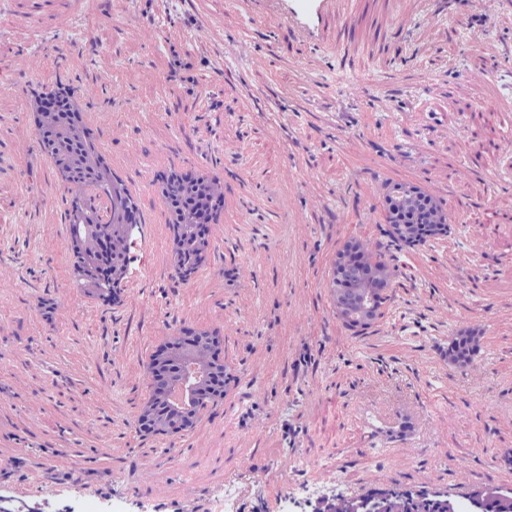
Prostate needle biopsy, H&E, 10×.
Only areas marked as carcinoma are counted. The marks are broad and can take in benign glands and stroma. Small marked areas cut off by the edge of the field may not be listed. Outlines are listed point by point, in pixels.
Adenocarcinoma, Gleason pattern 4 in about 20% of the tissue.
Cribriform pattern: absent.
Pattern 4:
45,79 29,99 27,133 29,145 64,195 65,230 76,278 73,287 83,290 92,307 120,312 120,294 127,280 150,282 143,269 149,236 146,212 82,101 61,81
213,329 196,337 171,337 171,331 156,345 153,382 138,421 138,430 146,438 161,438 195,425 206,407 226,401 238,390 239,377 227,374 230,365 225,359 217,360 221,344
163,166 150,169 146,174 168,213 167,230 170,239 167,257 172,262 173,269 168,278 154,275 153,286 163,289 172,286 174,289 175,286 181,286 190,276 212,243 223,190 218,179 209,174 184,167
511,447 496,458 498,482 492,486 426,486 379,493 339,493 319,502 310,511 457,511 458,504 467,504 468,511 511,511
418,137 408,140 403,157 403,177 396,176 384,184 381,197 389,219 382,245 364,234 352,233 326,258 321,272 324,318 336,319 357,338 374,337 372,320 382,307 382,294 390,274 385,261 396,258 423,240 449,232 449,219 443,209 416,181
484,326 475,325 463,330 459,336 437,340 436,345 428,349 424,354 411,354 409,357 414,361 411,373 421,374 430,359 442,361 451,368 466,368 474,361 476,352 483,340